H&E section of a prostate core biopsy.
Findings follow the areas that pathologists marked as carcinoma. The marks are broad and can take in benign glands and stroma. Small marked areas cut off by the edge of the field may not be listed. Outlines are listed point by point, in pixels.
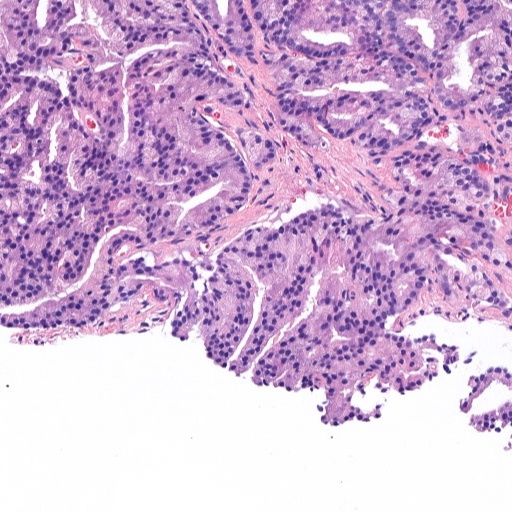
Diagnosis: adenocarcinoma
Gleason pattern 4: nearly all of the tissue
Pattern 4:
0,0 0,325 146,311 333,397 400,378 401,317 511,257 511,0